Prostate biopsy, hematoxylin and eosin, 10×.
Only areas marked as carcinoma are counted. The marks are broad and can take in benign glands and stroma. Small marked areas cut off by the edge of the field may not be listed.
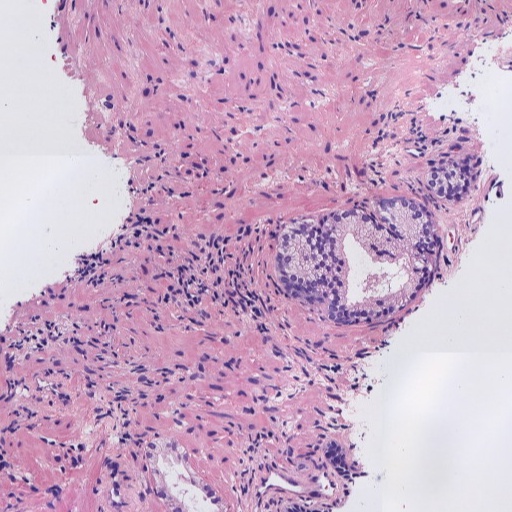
No carcinoma. Benign prostate.